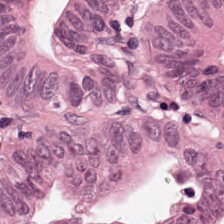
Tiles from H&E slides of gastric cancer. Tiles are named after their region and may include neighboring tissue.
Region of tumor epithelium.
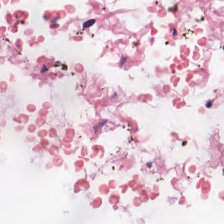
Region of debris.
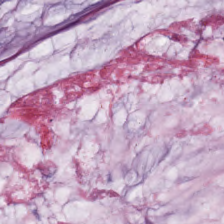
Region of mucin.
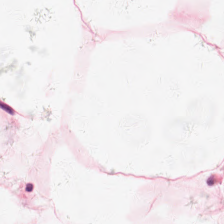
Region of adipose tissue.